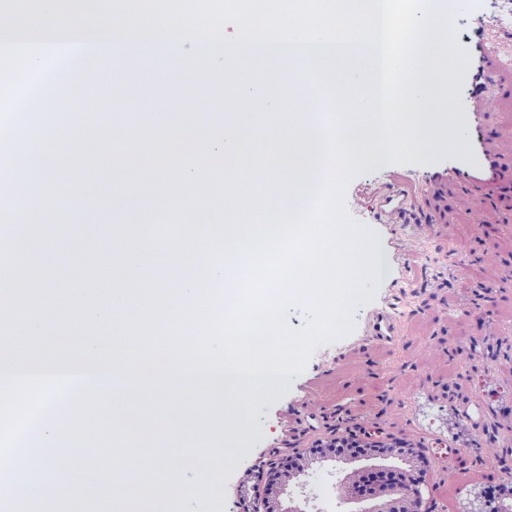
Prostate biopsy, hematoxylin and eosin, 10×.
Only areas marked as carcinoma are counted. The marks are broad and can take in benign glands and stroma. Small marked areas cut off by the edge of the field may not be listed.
Benign prostatic tissue; no carcinoma.